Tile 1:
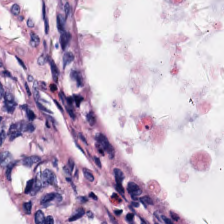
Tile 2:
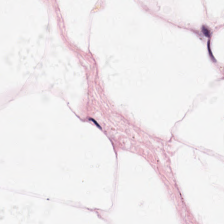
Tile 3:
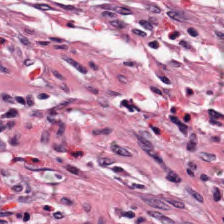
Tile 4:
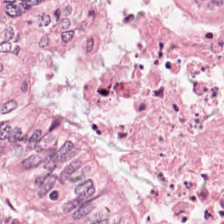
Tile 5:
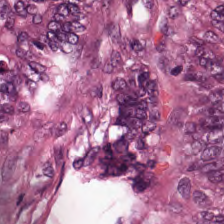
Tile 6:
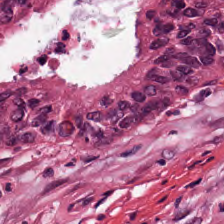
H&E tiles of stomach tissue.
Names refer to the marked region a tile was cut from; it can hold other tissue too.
Tile 1: mucus.
Tile 2: adipose tissue.
Tile 3: stroma.
Tile 4: debris.
Tile 5: tumor epithelium.
Tile 6: tumor epithelium.